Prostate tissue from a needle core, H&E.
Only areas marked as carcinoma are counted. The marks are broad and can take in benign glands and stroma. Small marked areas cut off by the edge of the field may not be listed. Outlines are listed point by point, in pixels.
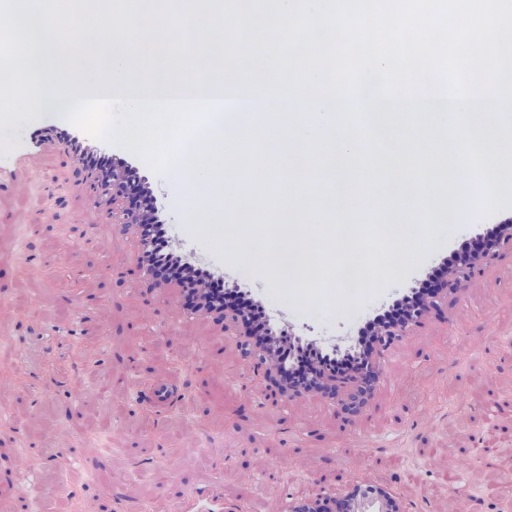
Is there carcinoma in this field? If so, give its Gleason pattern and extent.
No carcinoma. Benign prostate.